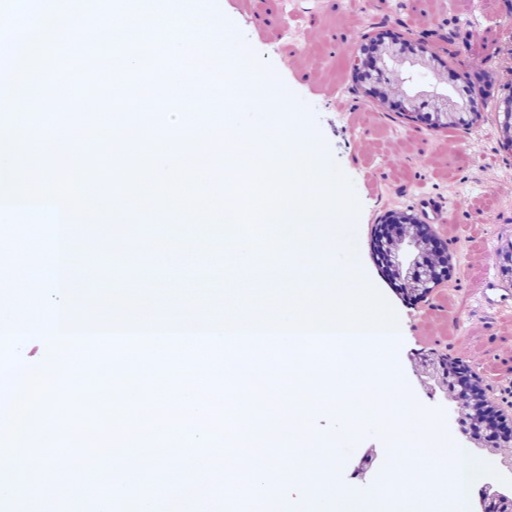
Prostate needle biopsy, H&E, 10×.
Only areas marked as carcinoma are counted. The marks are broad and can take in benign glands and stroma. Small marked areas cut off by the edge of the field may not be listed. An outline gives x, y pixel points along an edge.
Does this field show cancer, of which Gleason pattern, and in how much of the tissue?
No carcinoma. Benign prostate.